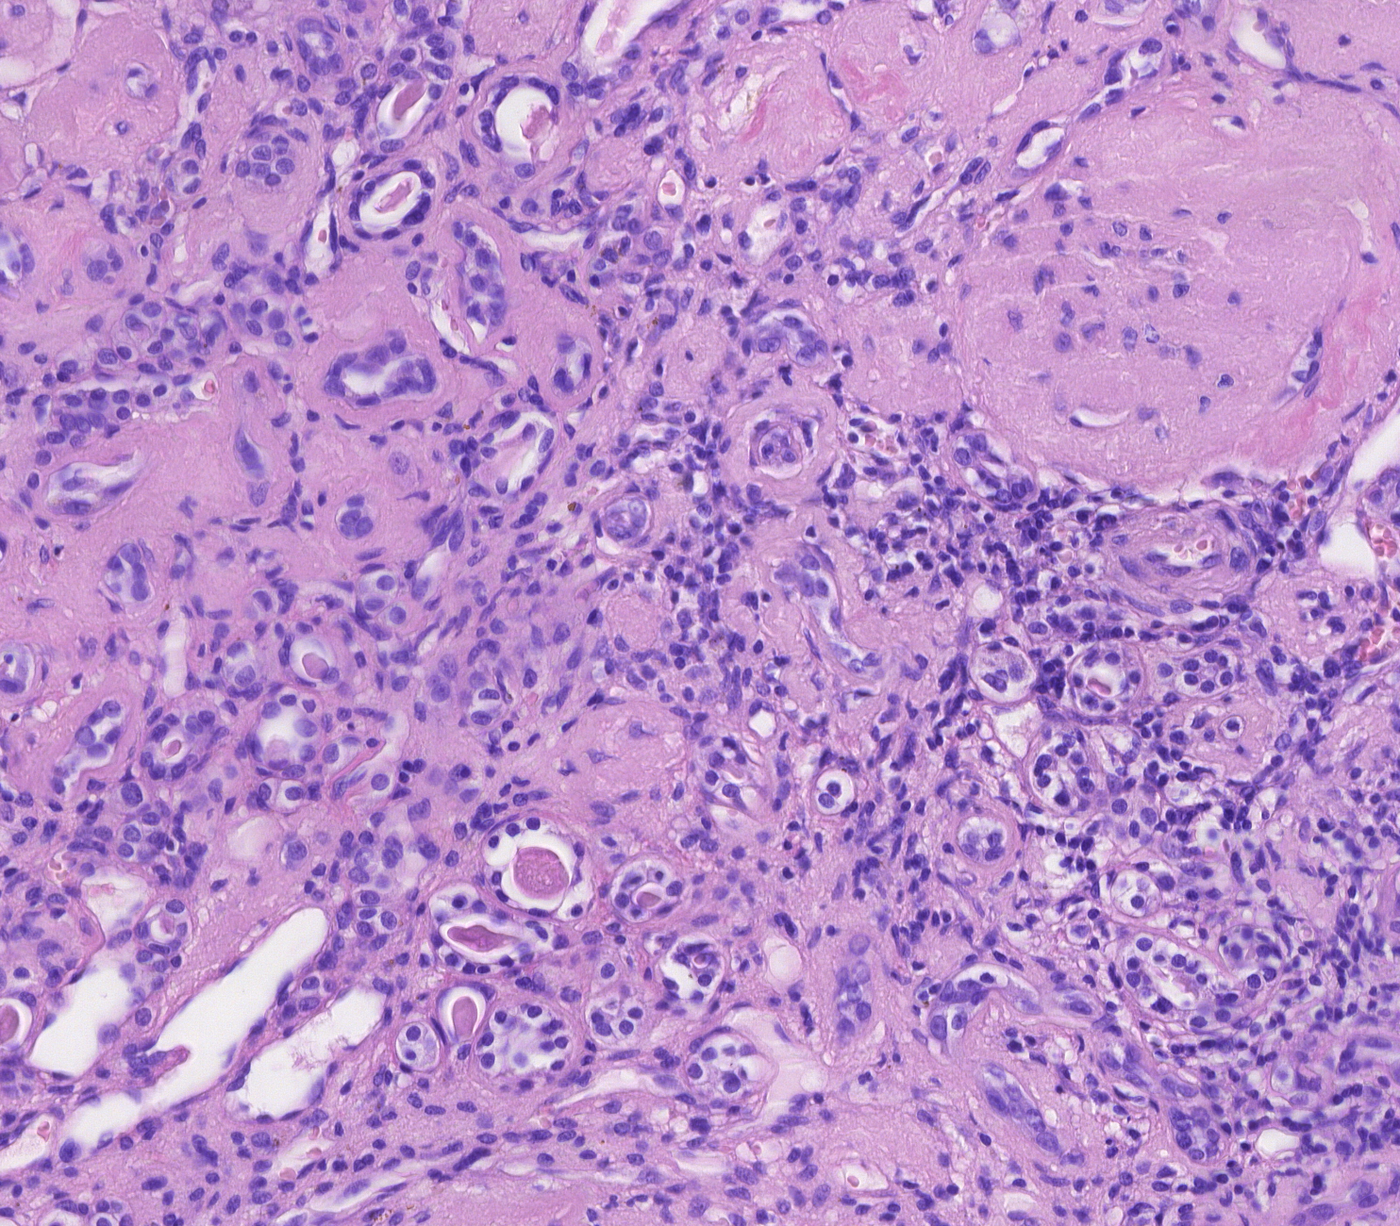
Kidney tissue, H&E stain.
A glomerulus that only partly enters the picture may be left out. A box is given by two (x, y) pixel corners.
One sclerosed glomerulus.
Sclerosed:
- (945, 83)-(1399, 467) (cut by the edge)